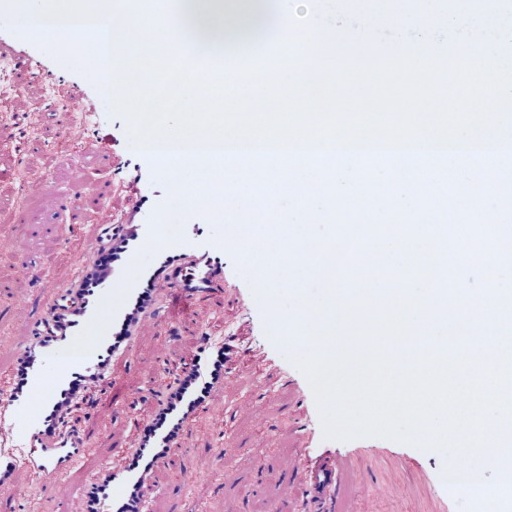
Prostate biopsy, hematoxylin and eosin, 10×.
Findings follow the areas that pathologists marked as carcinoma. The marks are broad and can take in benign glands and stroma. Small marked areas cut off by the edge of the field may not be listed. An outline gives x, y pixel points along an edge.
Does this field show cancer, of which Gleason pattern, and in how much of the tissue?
Benign prostatic tissue; no carcinoma.